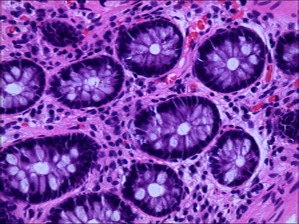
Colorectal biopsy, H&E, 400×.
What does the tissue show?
Bland colorectal crypts without dysplasia.